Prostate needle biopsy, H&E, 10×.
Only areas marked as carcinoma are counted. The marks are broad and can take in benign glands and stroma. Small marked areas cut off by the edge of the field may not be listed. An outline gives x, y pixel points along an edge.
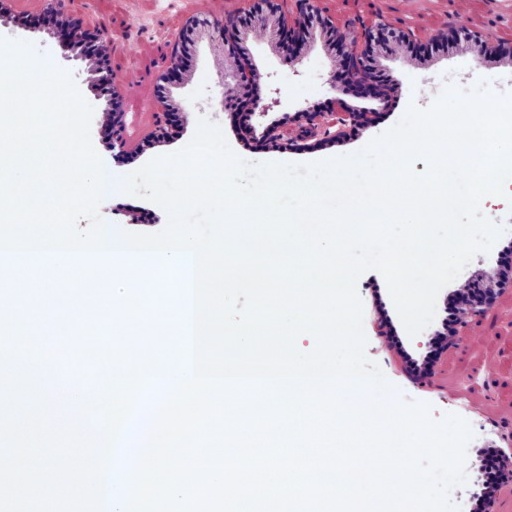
No carcinoma. Benign prostate.